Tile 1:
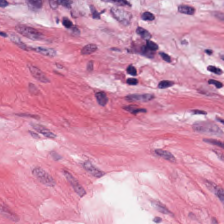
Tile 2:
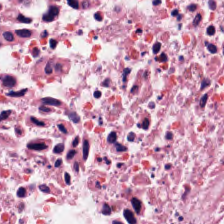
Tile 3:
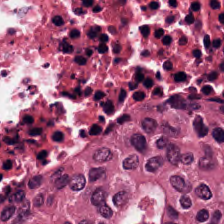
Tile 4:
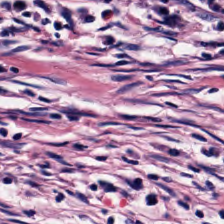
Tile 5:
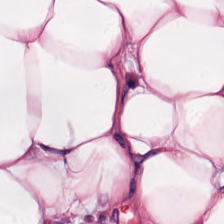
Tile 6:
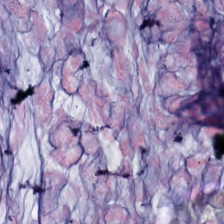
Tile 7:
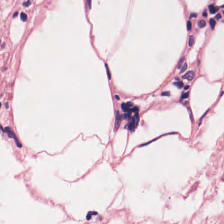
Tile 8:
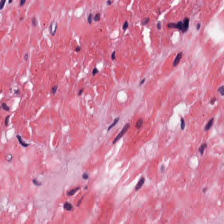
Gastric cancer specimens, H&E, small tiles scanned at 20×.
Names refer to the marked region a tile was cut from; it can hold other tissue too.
Tile 1: muscle.
Tile 2: debris.
Tile 3: tumor epithelium.
Tile 4: stroma.
Tile 5: adipose tissue.
Tile 6: mucus.
Tile 7: adipose tissue.
Tile 8: muscle.